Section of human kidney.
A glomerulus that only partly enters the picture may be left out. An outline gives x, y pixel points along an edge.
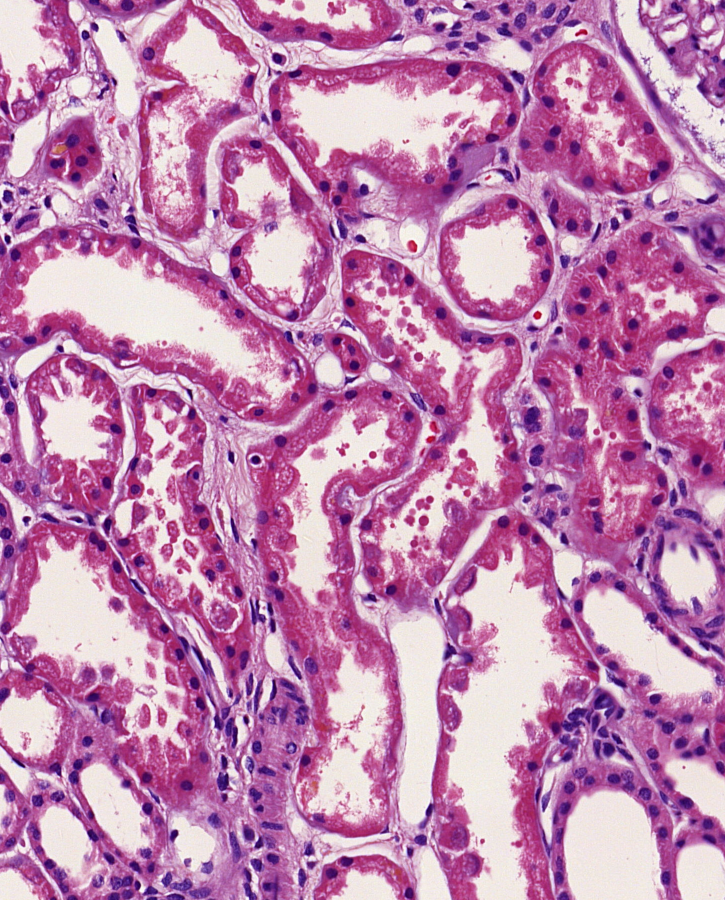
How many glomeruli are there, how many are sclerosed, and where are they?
None lies fully inside this field.